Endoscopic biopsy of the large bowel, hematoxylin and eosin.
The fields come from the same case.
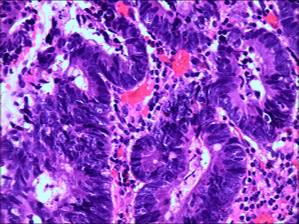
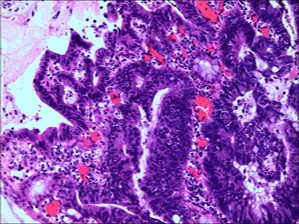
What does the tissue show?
Adenocarcinoma.